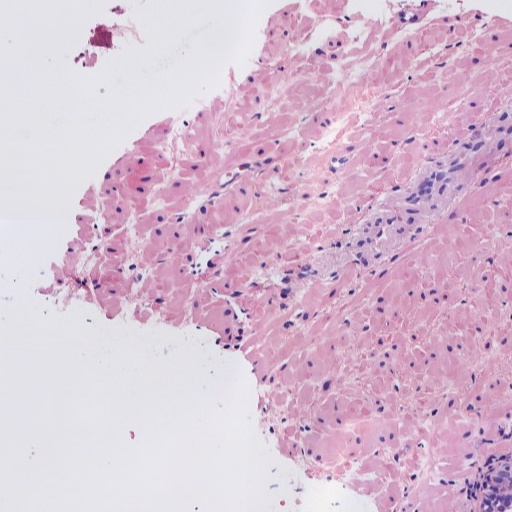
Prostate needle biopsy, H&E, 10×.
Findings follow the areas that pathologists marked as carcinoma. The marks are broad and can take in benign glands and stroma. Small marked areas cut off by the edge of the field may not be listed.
No carcinoma. Benign prostate.